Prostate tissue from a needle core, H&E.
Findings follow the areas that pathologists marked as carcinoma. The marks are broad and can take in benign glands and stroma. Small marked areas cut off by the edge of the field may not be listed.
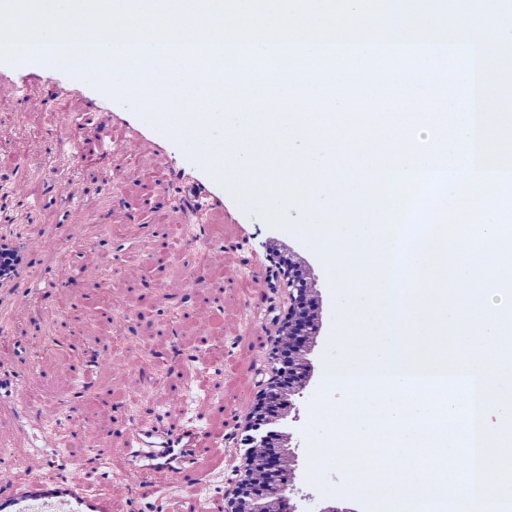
Benign prostatic tissue; no carcinoma.